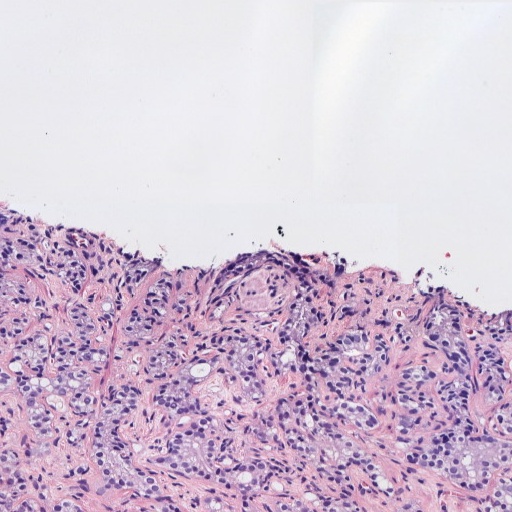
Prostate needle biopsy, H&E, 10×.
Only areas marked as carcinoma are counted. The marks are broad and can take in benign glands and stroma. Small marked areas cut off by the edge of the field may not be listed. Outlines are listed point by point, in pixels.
Adenocarcinoma, Gleason pattern 4 in about 85% of the tissue.
Pattern 4:
0,238 0,511 511,511 511,347